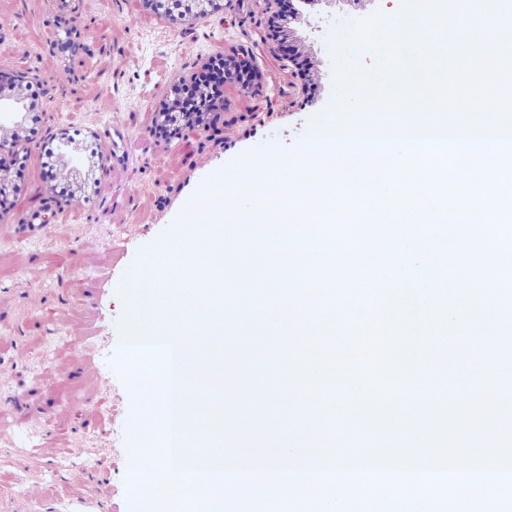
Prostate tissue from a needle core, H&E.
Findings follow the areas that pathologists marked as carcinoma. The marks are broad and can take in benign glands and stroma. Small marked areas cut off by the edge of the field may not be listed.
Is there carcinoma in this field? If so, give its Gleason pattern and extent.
Benign prostatic tissue; no carcinoma.